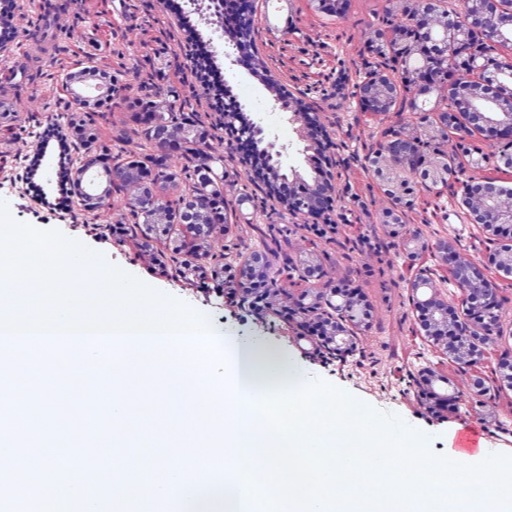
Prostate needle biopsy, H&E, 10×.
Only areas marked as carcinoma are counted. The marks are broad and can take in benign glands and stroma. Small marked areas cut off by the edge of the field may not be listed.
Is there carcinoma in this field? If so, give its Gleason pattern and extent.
Yes: adenocarcinoma, Gleason patterns 4 and 3.
Pattern 4 in about 45% and pattern 3 in about 10% of the tissue.